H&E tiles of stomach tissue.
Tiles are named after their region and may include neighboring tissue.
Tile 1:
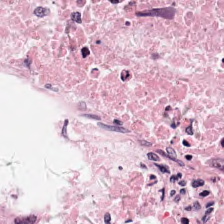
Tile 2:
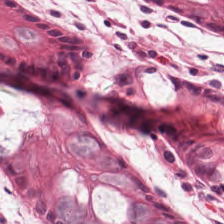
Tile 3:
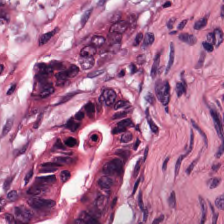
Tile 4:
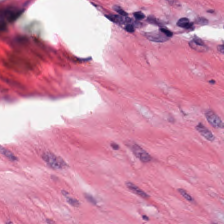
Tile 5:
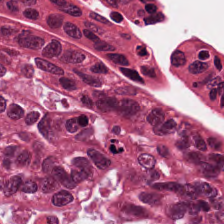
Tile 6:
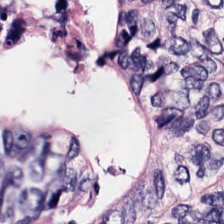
Tile 1: debris.
Tile 2: normal mucosa.
Tile 3: tumor epithelium.
Tile 4: muscle.
Tile 5: tumor epithelium.
Tile 6: tumor epithelium.